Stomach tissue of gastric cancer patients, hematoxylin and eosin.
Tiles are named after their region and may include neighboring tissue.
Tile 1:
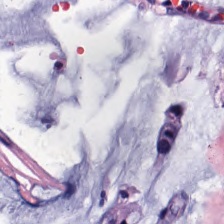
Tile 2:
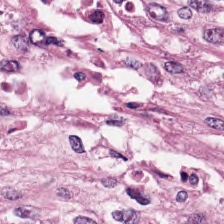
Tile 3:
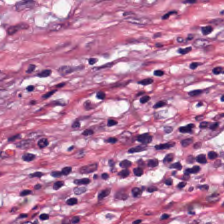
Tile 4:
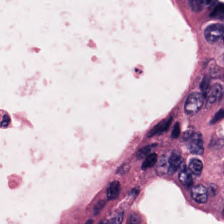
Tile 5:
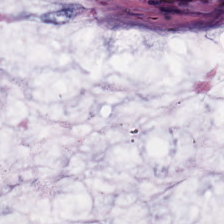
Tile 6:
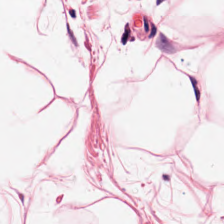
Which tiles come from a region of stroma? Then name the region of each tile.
Tiles 2 and 3.
Tile 1: mucus.
Tile 2: stroma.
Tile 3: stroma.
Tile 4: mucus.
Tile 5: mucus.
Tile 6: adipose tissue.